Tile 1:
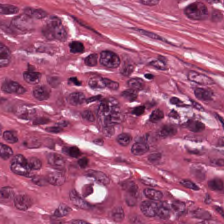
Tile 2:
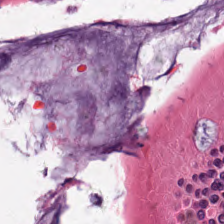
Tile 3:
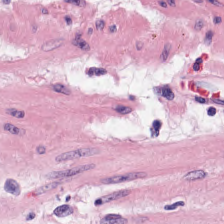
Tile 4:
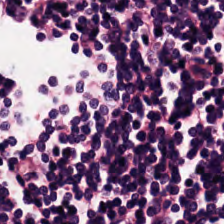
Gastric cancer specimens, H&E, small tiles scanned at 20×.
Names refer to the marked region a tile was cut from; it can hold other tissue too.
Tile 1: tumor epithelium.
Tile 2: mucin.
Tile 3: smooth muscle.
Tile 4: lymphocyte aggregate.